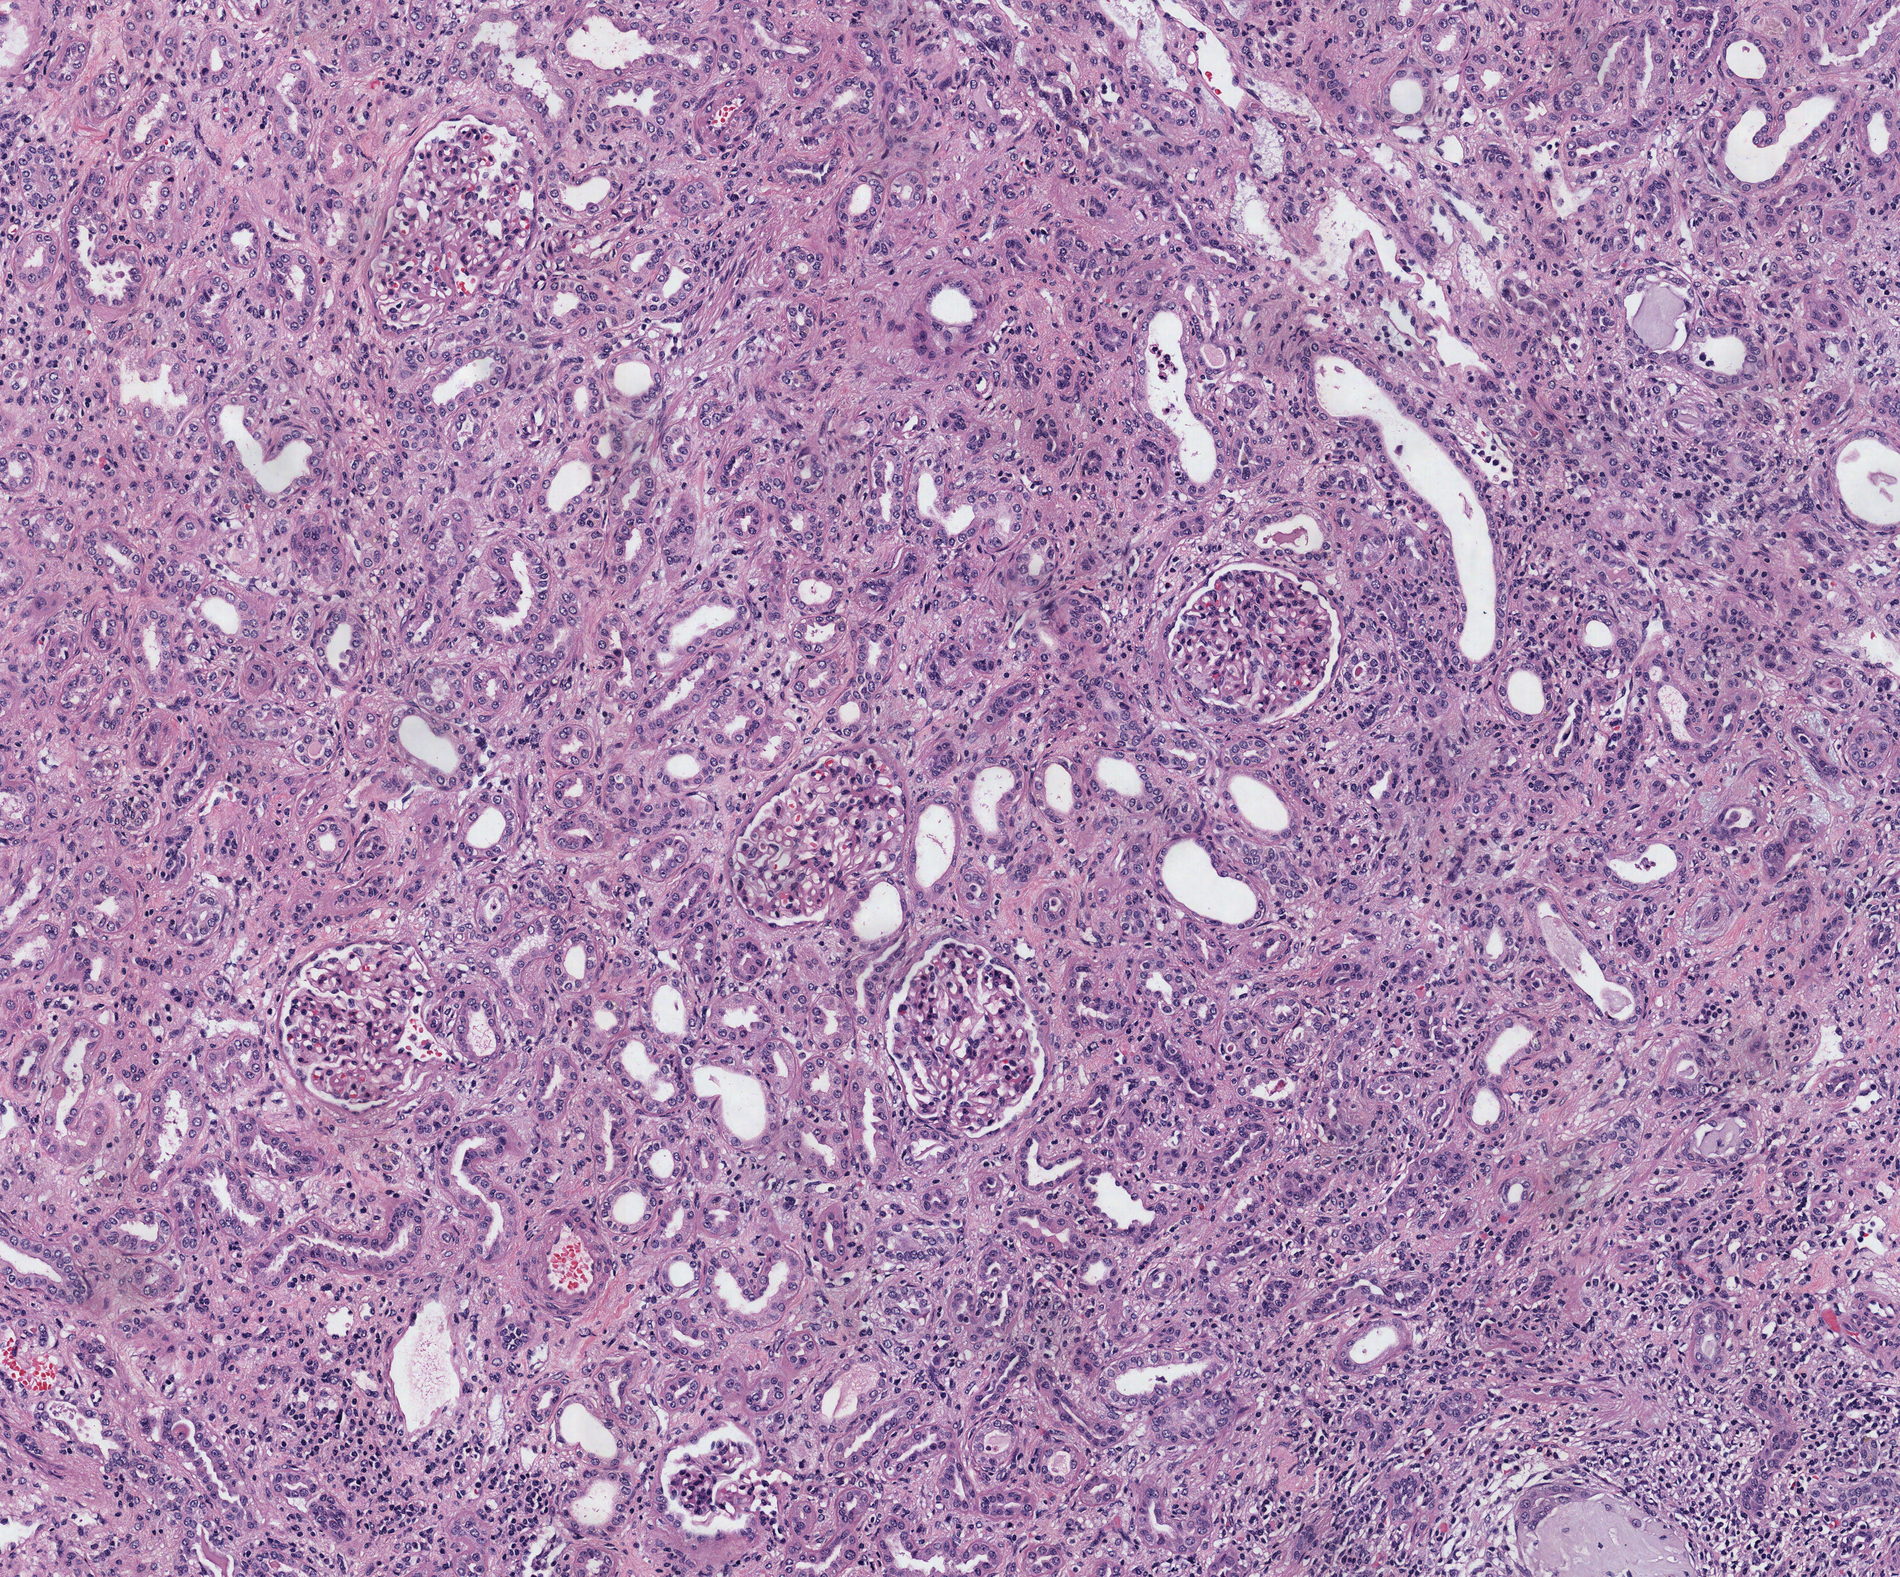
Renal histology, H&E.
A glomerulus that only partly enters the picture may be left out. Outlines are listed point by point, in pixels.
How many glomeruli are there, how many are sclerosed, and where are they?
6 glomeruli, none sclerosed.
Normal:
- (328, 936) (287, 973) (277, 1023) (308, 1093) (332, 1106) (374, 1108) (410, 1100) (449, 1064) (463, 1013) (451, 991) (405, 942) (369, 931)
- (522, 125) (447, 112) (405, 150) (363, 268) (374, 319) (395, 337) (498, 297) (537, 237) (538, 171)
- (743, 1419) (716, 1416) (674, 1435) (657, 1459) (653, 1486) (674, 1528) (695, 1543) (745, 1539) (767, 1521) (775, 1471)
- (879, 746) (800, 767) (742, 822) (725, 867) (739, 905) (774, 929) (830, 924) (888, 874) (906, 843) (907, 786)
- (948, 929) (910, 954) (889, 980) (881, 1020) (903, 1099) (952, 1144) (1029, 1127) (1054, 1054) (1042, 1011) (1017, 970) (990, 943)
- (1232, 562) (1175, 603) (1162, 649) (1190, 700) (1246, 723) (1292, 724) (1331, 691) (1346, 644) (1342, 608) (1314, 575)